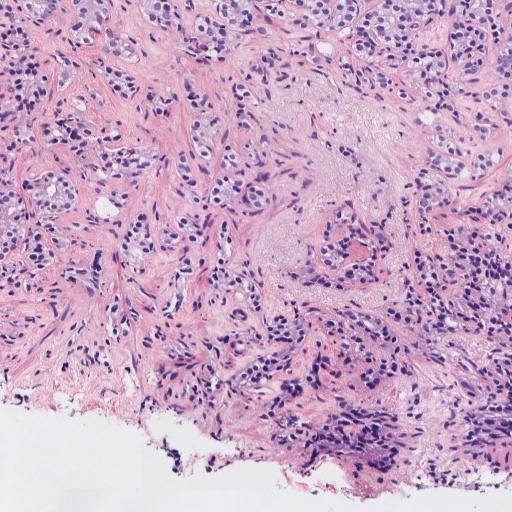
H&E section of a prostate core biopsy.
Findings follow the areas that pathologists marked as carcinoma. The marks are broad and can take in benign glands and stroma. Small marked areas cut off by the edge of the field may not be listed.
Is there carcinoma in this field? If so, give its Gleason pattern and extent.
Yes: adenocarcinoma of the prostate, Gleason pattern 4.
Pattern 4 in nearly all of the tissue.
Cribriform pattern: absent.